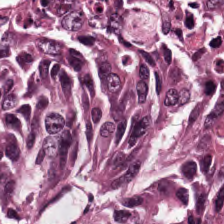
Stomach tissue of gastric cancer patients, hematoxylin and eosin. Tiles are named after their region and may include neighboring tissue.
Tissue class: tumor epithelium.
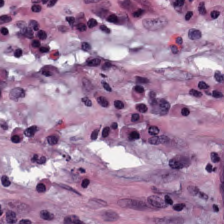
Tissue class: stroma.